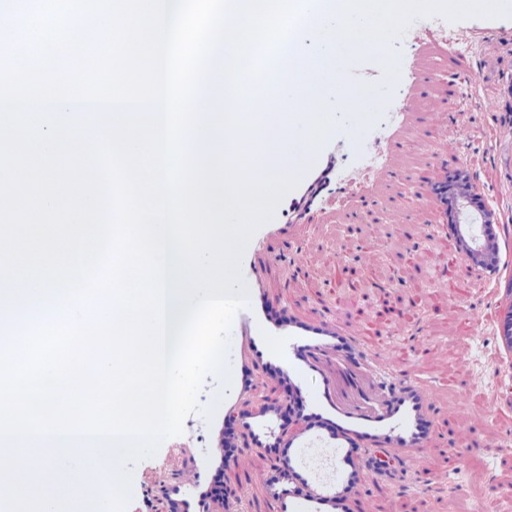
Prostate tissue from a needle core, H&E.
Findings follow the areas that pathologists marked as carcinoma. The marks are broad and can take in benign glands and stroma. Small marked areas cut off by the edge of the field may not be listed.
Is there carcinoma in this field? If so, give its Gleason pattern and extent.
Yes: prostatic adenocarcinoma, Gleason pattern 3.
Pattern 3 in about 5% of the tissue.